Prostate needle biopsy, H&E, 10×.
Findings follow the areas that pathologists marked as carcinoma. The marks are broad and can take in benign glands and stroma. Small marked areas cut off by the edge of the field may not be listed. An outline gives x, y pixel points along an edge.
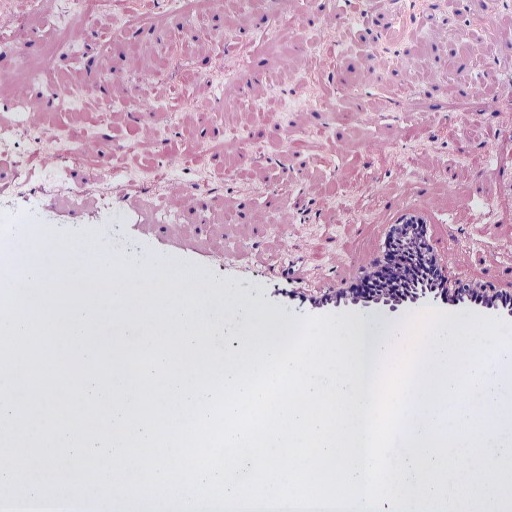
No carcinoma. Benign prostate.